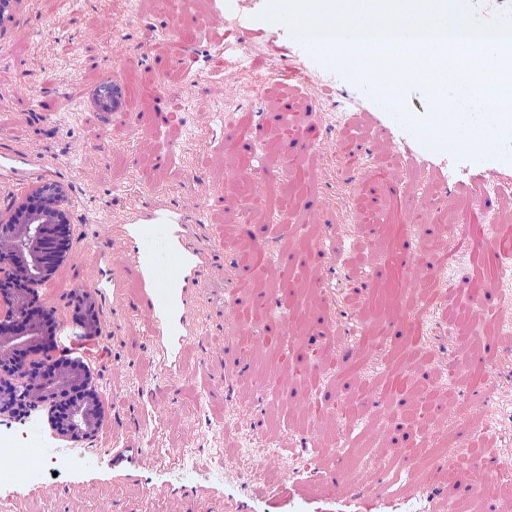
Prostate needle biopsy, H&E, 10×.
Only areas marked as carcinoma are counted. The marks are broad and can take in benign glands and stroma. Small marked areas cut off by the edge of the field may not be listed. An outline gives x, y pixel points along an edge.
Prostatic adenocarcinoma, Gleason pattern 3 in about 10% of the tissue.
Pattern 3:
40,180 0,216 0,423 24,410 47,410 55,417 53,431 72,439 93,426 88,376 71,358 52,361 39,371 33,366 45,352 87,340 93,317 84,295 72,287 27,310 32,286 25,284 42,278 60,256 71,229 62,186